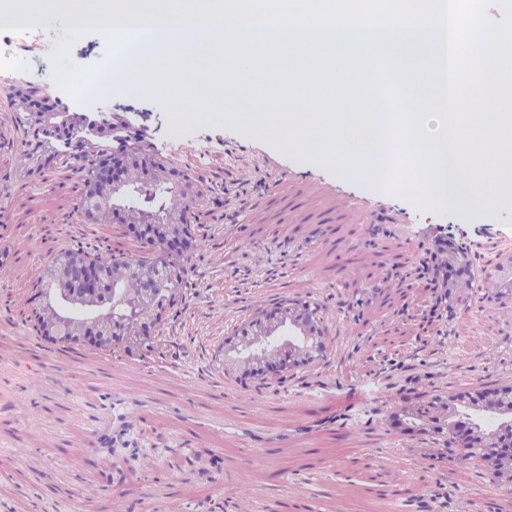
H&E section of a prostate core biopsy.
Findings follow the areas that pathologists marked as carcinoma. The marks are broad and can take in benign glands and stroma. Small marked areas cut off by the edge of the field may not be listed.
Adenocarcinoma of the prostate, Gleason pattern 3 in about 25% and pattern 4 in under 5% of the tissue.